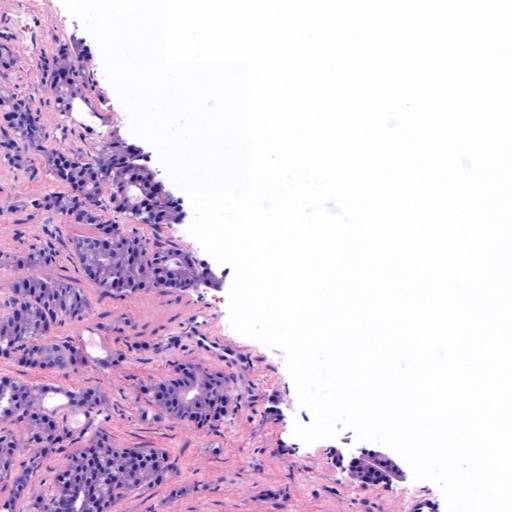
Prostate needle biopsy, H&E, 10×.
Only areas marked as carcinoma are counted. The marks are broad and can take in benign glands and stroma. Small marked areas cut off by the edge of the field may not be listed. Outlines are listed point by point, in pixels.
Diagnosis: adenocarcinoma
Gleason pattern 4: about 75% of the tissue
No cribriform glands.
Pattern 4:
0,35 0,511 290,509 290,487 244,482 268,457 229,423 239,374 114,324 147,300 211,298 219,277 155,179 70,116 70,45 33,31 30,53